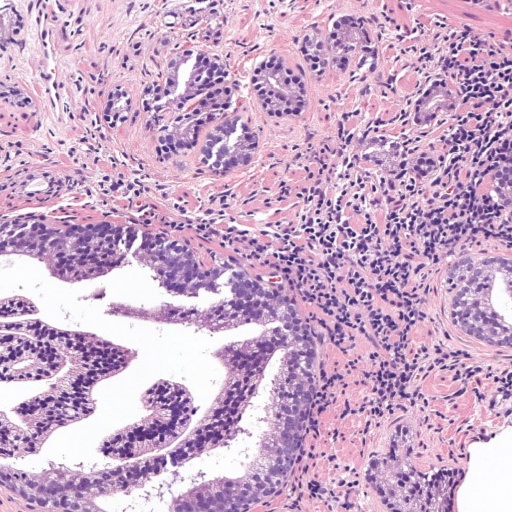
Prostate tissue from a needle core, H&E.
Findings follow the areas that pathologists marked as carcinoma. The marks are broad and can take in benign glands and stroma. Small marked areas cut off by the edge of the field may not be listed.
Prostatic adenocarcinoma, Gleason pattern 3 in about 10% of the tissue.